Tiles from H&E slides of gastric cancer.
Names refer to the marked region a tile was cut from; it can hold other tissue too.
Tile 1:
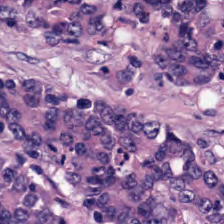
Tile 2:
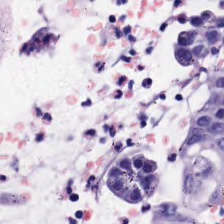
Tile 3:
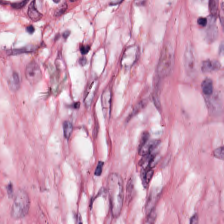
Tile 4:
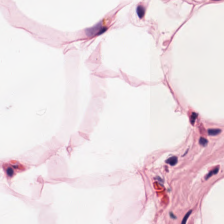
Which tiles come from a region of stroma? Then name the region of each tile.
Tile 3.
Tile 1: tumor epithelium.
Tile 2: debris.
Tile 3: stroma.
Tile 4: adipose tissue.